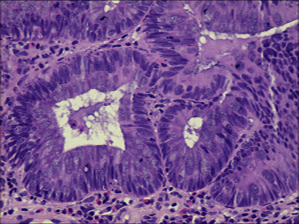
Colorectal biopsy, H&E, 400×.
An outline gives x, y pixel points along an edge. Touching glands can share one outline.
Epithelium:
0,33 23,42 68,35 103,40 135,25 151,0 0,0
9,116 4,146 11,166 24,165 25,187 74,201 112,187 153,193 163,179 160,148 173,185 201,188 249,110 264,127 211,195 227,207 298,190 298,0 159,0 145,32 168,71 131,49 77,56 48,81 28,82; excluding 230,87 231,89 226,95 225,99 218,105 214,105 212,103 207,105 193,106 180,104 169,107 159,120 160,143 158,146 152,136 151,122 143,106 144,98 150,92 160,87 163,89 164,93 168,90 172,90 176,94 181,94 183,97 191,96 198,99 204,97 210,98 219,87
Diagnosis: low-grade intraepithelial neoplasia.